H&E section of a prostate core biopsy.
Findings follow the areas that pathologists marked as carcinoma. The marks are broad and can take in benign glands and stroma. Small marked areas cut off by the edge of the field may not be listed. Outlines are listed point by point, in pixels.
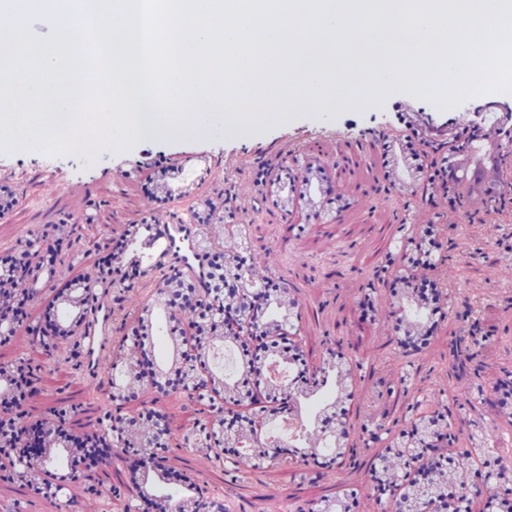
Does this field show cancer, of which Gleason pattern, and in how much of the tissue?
Yes: adenocarcinoma, Gleason pattern 4.
Pattern 4 in about 75% of the tissue.
Pattern 4:
339,170 274,154 211,197 203,166 141,178 115,248 76,264 82,223 26,221 0,181 0,467 29,511 103,490 142,511 351,511 347,364 308,342 303,301 235,230 332,237 351,215
409,108 376,132 391,186 390,237 354,295 360,336 368,342 381,327 398,390 387,391 364,430 375,464 372,498 380,511 511,511 511,383 491,381 488,398 466,385 445,408 416,402 427,353 456,312 456,294 442,283 452,243 448,203 471,214 509,183 511,128 450,132